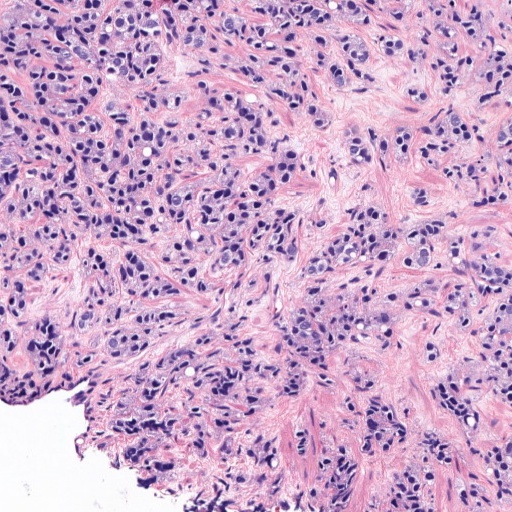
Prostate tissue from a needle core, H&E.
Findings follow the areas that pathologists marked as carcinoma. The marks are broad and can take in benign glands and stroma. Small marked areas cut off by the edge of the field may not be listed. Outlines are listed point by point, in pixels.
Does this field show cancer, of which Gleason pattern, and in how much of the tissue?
Yes: prostatic adenocarcinoma, Gleason pattern 5.
Pattern 5 in about 85% of the tissue.
Pattern 5:
(0, 0) (0, 395) (103, 368) (112, 434) (188, 492) (365, 511) (403, 452) (377, 511) (433, 511) (437, 473) (455, 511) (511, 503) (511, 16) (410, 161) (451, 175) (459, 205) (406, 217) (389, 265) (431, 275) (404, 296) (440, 321) (415, 357) (450, 366) (424, 383) (441, 426) (406, 444) (383, 230) (311, 195) (327, 167) (304, 133) (328, 139) (322, 102) (368, 69) (422, 59) (417, 1)